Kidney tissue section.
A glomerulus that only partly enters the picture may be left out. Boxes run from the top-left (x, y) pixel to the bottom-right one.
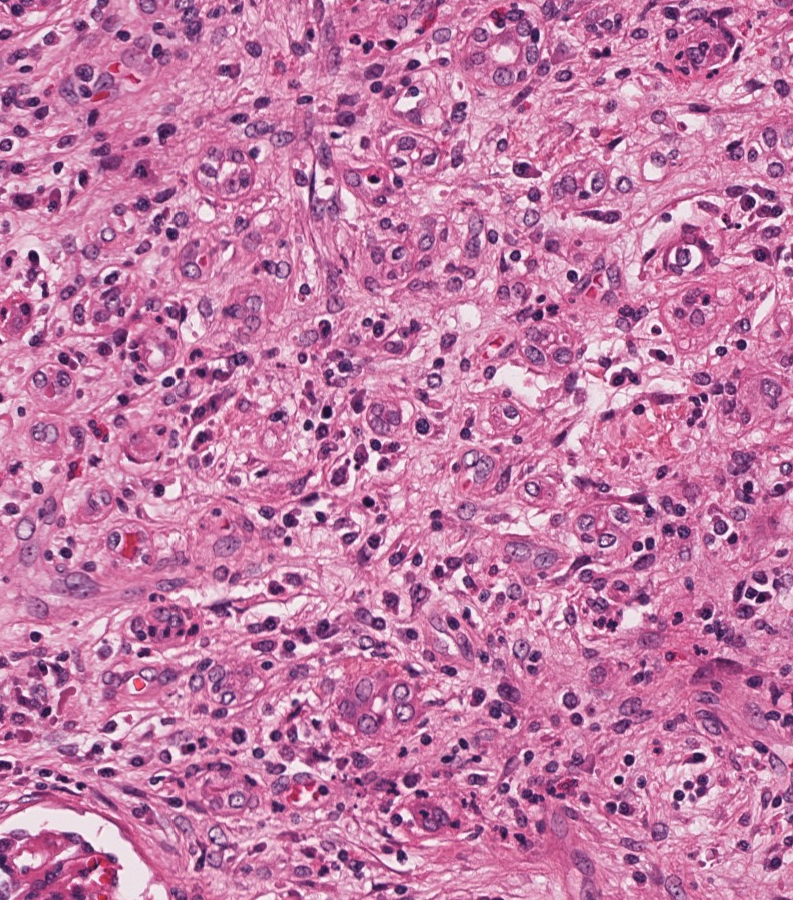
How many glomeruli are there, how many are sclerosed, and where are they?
No whole glomerulus in this field.